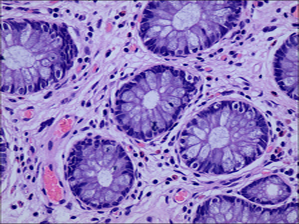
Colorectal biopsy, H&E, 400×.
Findings: bland colorectal crypts without dysplasia.